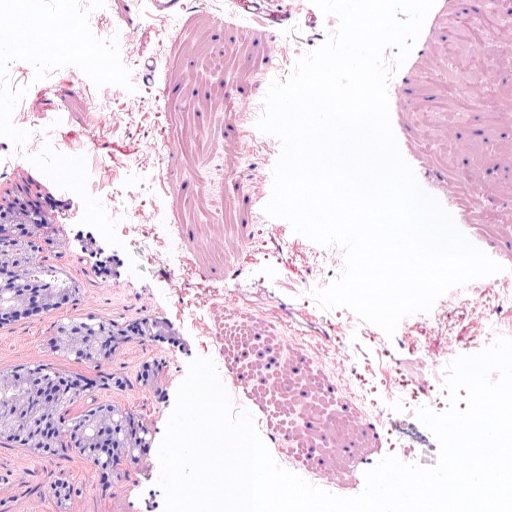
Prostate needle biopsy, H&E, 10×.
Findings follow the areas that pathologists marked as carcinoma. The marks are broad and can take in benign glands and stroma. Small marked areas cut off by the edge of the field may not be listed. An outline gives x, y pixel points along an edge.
Adenocarcinoma, Gleason pattern 4 in about 15% of the tissue.
No cribriform glands.
Pattern 4:
0,367 0,444 47,458 68,437 82,465 96,473 107,473 126,458 132,431 124,408 108,401 74,416 65,414 72,402 95,389 91,377 52,359
23,176 14,178 0,196 1,325 73,305 83,290 79,280 62,264 65,227 47,198